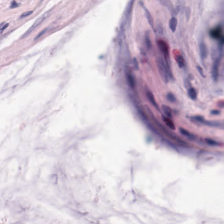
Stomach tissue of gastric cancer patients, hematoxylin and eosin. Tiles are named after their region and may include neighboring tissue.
Mucus.
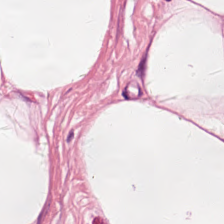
Adipose tissue.
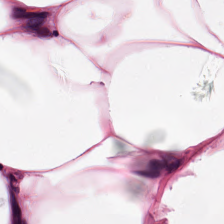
Adipose tissue.
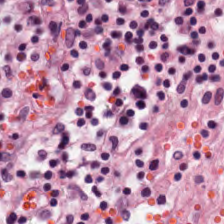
Lymphocyte aggregate.